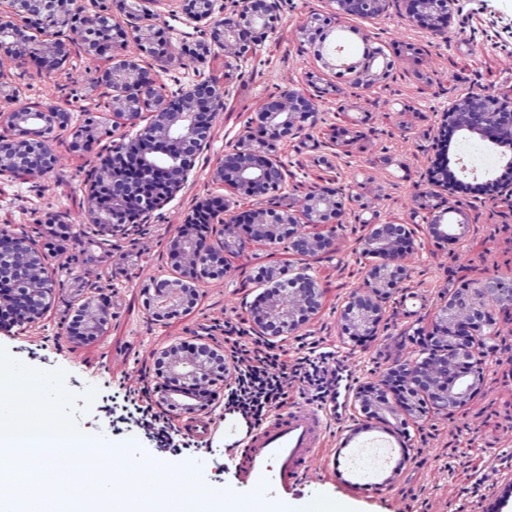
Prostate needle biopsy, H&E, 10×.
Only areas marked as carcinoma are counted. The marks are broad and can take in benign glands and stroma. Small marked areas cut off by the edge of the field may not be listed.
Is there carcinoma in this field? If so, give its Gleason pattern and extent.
Yes: prostatic adenocarcinoma, Gleason patterns 3 and 4.
Pattern 3 in about 25% and pattern 4 in about 10% of the tissue.